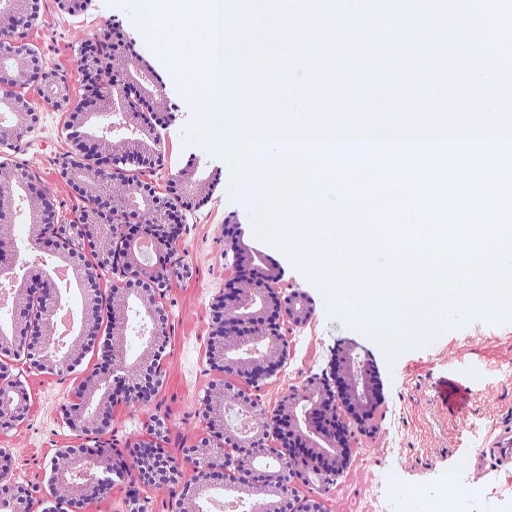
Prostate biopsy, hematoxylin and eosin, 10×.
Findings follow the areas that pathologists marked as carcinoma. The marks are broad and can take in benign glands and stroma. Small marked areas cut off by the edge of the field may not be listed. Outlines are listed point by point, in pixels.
Prostatic adenocarcinoma, Gleason pattern 3 in nearly all of the tissue.
Pattern 3:
(0, 0) (0, 511) (386, 511) (380, 371) (247, 241) (218, 164) (174, 161) (185, 115) (124, 21)